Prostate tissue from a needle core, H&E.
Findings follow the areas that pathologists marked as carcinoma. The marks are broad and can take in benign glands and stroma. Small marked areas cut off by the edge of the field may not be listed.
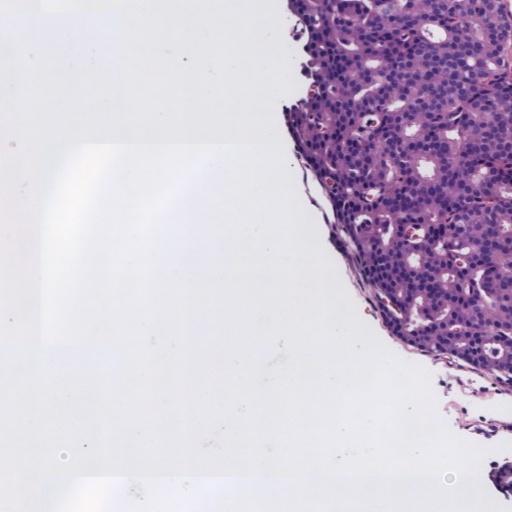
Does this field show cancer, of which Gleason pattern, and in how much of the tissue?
Yes: adenocarcinoma of the prostate, Gleason pattern 4.
Pattern 4 in nearly all of the tissue.
Cribriform glands are present.